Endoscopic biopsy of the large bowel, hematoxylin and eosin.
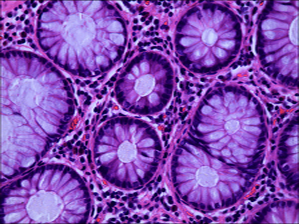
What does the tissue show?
Benign colorectal glands without dysplasia.